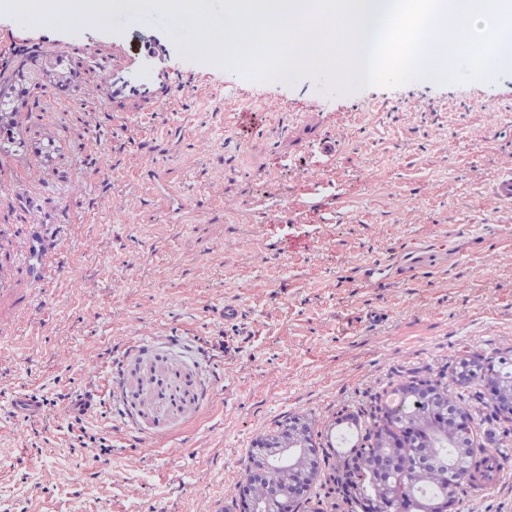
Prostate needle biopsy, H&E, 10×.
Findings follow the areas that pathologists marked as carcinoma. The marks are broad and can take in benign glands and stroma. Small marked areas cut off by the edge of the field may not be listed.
Adenocarcinoma of the prostate, Gleason pattern 4 in about 15% of the tissue.
Cribriform pattern: absent.